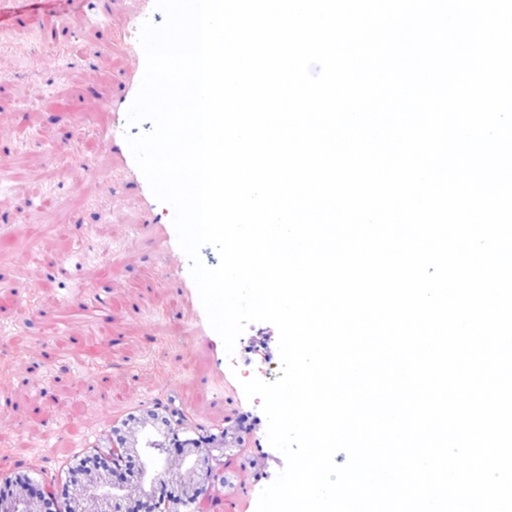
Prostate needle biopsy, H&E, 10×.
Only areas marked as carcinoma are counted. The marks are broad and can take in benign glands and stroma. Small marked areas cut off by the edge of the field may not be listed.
Diagnosis: prostatic adenocarcinoma
Gleason pattern 3: about 25% of the tissue